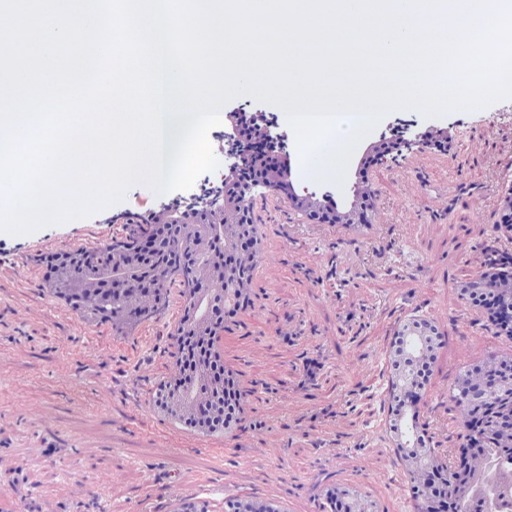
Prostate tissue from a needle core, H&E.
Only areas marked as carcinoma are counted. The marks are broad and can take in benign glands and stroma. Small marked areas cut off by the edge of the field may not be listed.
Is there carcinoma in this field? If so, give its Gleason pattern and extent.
Yes: adenocarcinoma, Gleason pattern 4.
Pattern 4 in about 40% of the tissue.